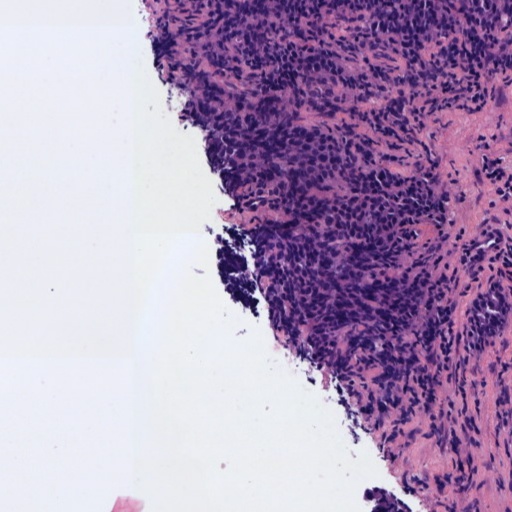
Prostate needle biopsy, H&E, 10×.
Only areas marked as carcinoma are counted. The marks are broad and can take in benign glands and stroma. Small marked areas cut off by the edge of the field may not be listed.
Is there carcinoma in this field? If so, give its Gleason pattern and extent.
Yes: adenocarcinoma of the prostate, Gleason pattern 5.
Pattern 5 in about 35% of the tissue.